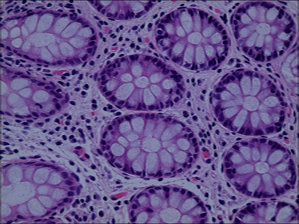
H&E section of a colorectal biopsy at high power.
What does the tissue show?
Bland colorectal crypts without dysplasia.